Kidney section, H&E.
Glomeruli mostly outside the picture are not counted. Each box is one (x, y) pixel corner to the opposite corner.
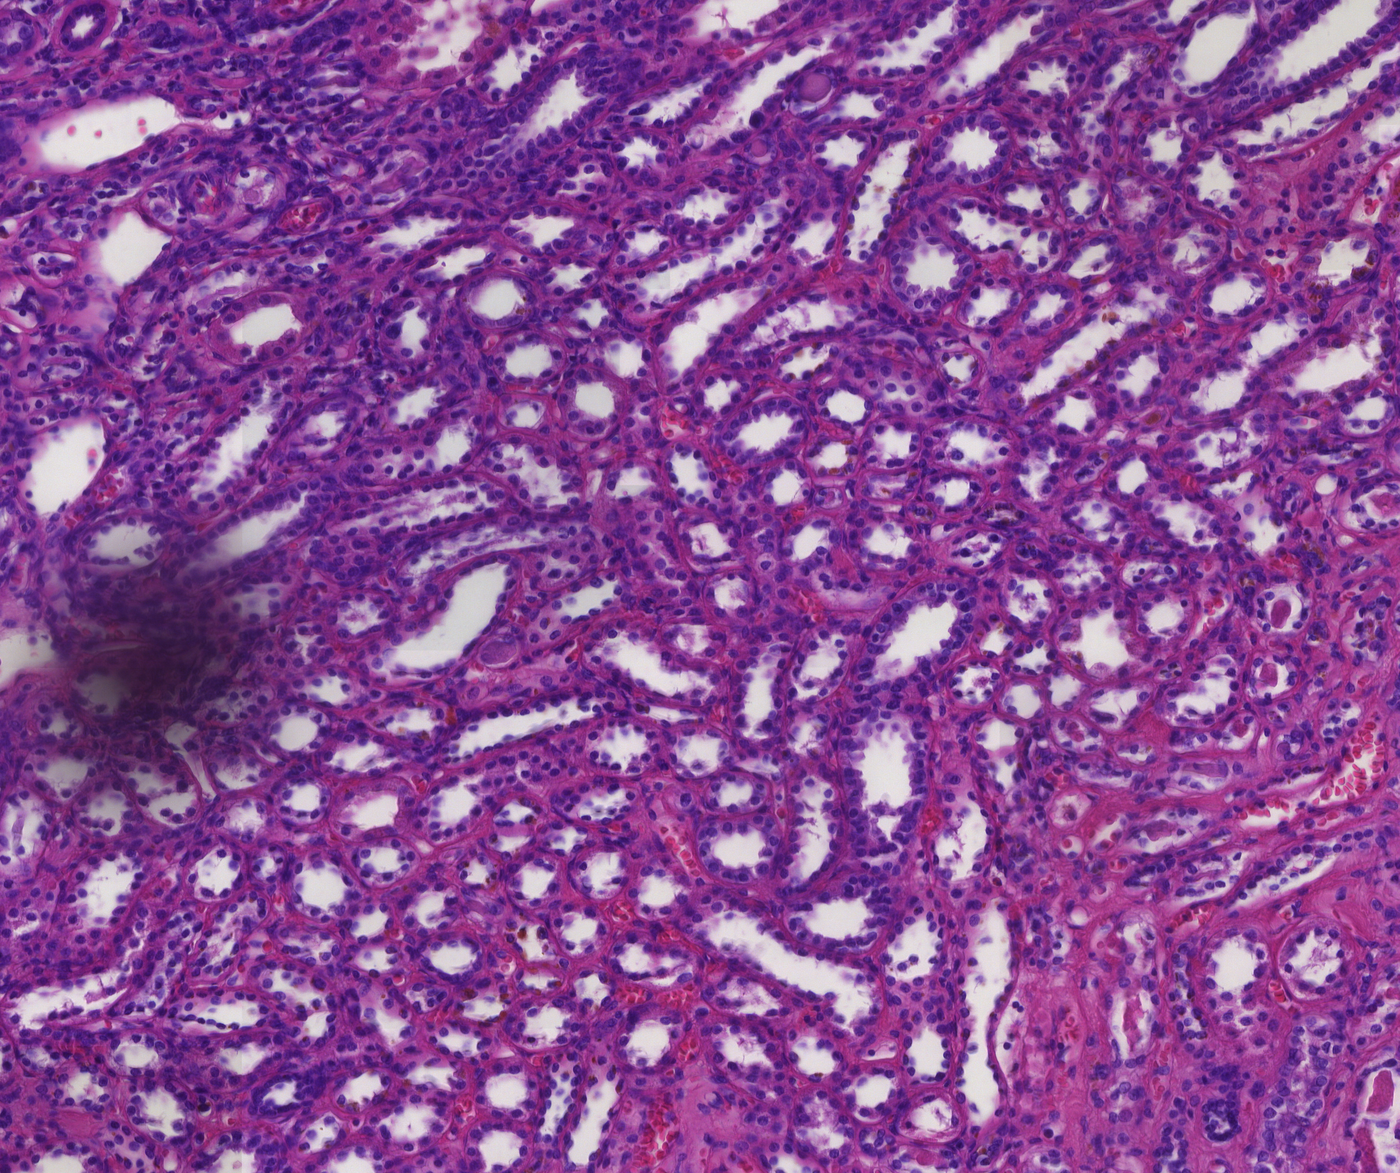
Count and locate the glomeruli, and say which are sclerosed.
No glomeruli in this field.